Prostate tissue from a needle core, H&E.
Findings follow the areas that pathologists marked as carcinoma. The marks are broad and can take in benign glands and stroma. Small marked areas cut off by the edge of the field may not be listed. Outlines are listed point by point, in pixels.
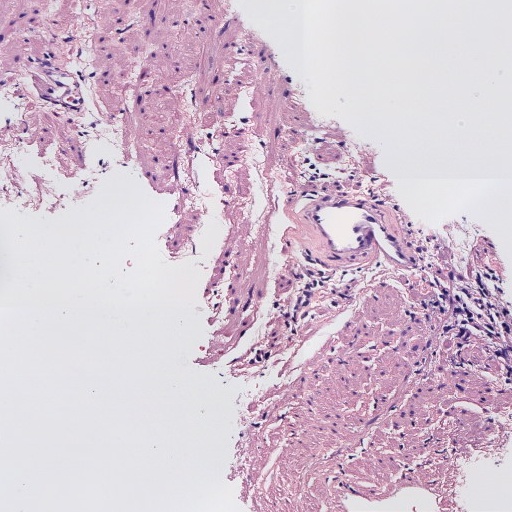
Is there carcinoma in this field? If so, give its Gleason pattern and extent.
Benign prostatic tissue; no carcinoma.